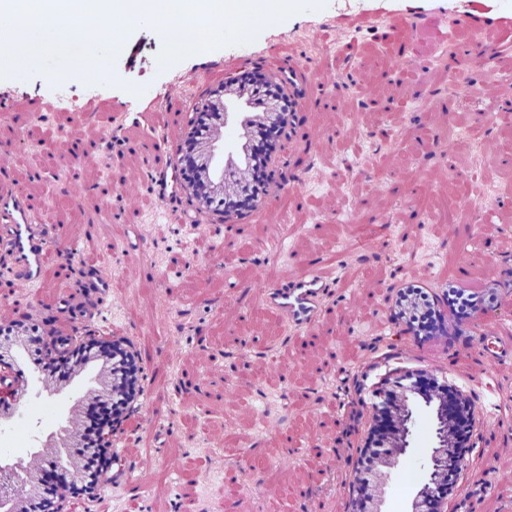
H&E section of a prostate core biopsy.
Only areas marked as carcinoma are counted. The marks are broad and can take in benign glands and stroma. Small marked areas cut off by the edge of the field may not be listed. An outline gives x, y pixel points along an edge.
No carcinoma. Benign prostate.